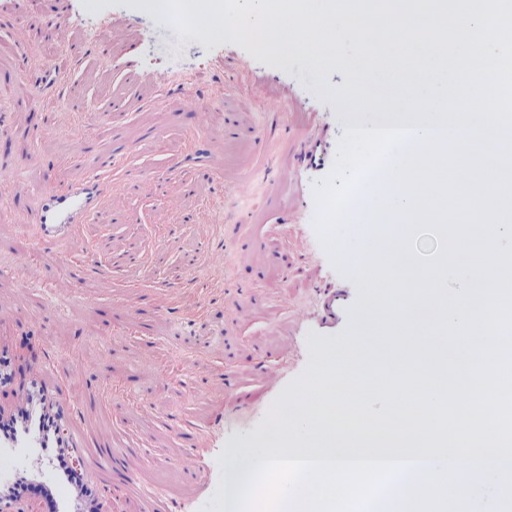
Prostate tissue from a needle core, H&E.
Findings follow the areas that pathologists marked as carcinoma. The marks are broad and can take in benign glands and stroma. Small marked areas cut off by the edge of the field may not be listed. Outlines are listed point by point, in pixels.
Benign prostatic tissue; no carcinoma.